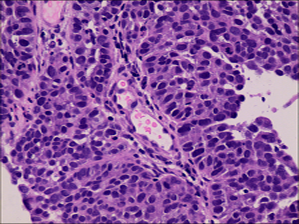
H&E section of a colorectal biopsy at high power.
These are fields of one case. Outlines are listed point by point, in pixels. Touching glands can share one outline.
Tumor epithelium in the picture above:
32,0 0,0 0,123 5,107 24,94 31,74
74,0 39,118 10,162 0,149 32,223 298,223 298,167 267,118 216,123 236,116 244,78 203,49 297,79 298,0
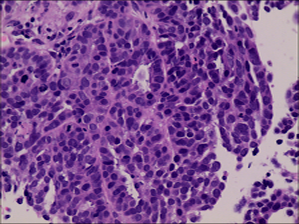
Tumor epithelium in the picture above:
0,52 0,187 25,182 50,223 195,221 223,189 214,127 241,154 270,127 250,39 259,0 101,0 58,73 46,51
254,183 253,201 245,215 245,223 298,223 298,201 295,197 275,190 267,200 263,189 271,186 271,183 265,180
298,80 289,88 286,96 287,103 290,109 290,115 286,118 283,118 276,127 276,132 287,131 298,118
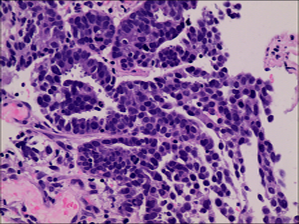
Tumor epithelium in the picture above:
0,0 0,64 22,69 55,52 47,72 39,67 38,103 57,110 58,128 127,133 79,149 86,169 126,186 123,223 280,223 286,201 275,190 274,154 256,110 260,100 272,119 264,97 269,83 227,74 215,18 196,32 190,28 184,50 155,50 179,33 181,10 196,0 146,0 122,19 112,54 123,66 175,65 199,54 216,70 188,67 115,88 102,63 63,43 53,0
70,19 74,35 86,46 99,50 110,41 113,27 108,24 106,16 88,13 83,17
Impression: adenocarcinoma.